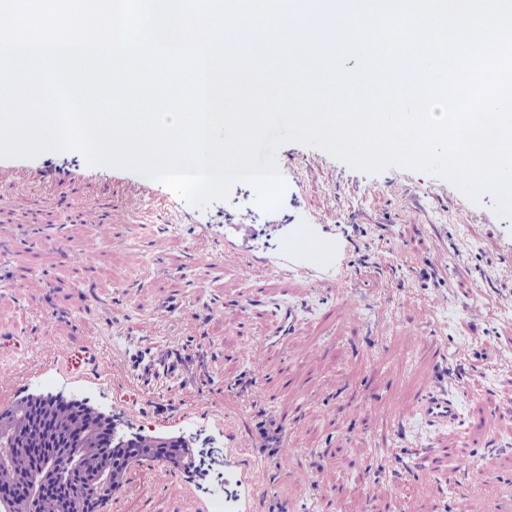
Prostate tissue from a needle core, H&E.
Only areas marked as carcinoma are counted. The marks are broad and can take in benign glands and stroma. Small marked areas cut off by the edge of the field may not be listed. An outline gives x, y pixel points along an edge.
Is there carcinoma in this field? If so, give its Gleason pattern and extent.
Yes: prostatic adenocarcinoma, Gleason pattern 4.
Pattern 4 in about 10% of the tissue.
No cribriform glands.
Pattern 4:
0,390 0,511 113,511 125,487 165,470 203,489 212,441 197,426 94,412 31,383